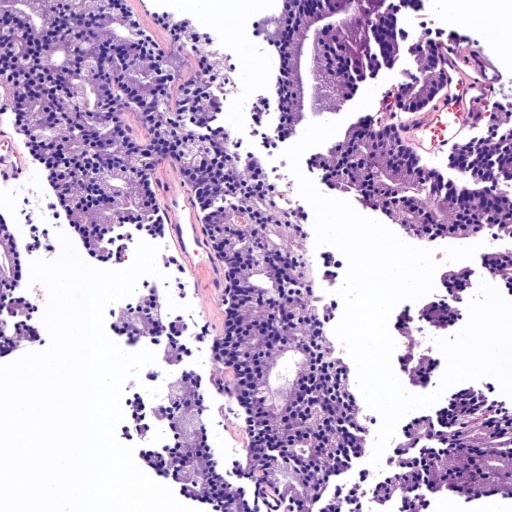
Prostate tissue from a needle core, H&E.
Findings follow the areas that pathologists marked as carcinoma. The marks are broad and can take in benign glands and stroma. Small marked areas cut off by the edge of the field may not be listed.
Adenocarcinoma, Gleason pattern 4 in about 20% of the tissue.
No cribriform glands.